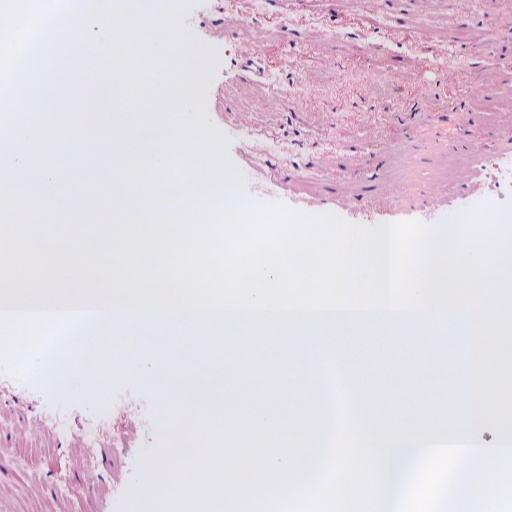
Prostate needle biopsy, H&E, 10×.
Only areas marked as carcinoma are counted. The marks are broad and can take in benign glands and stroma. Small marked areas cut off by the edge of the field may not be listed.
Benign prostatic tissue; no carcinoma.